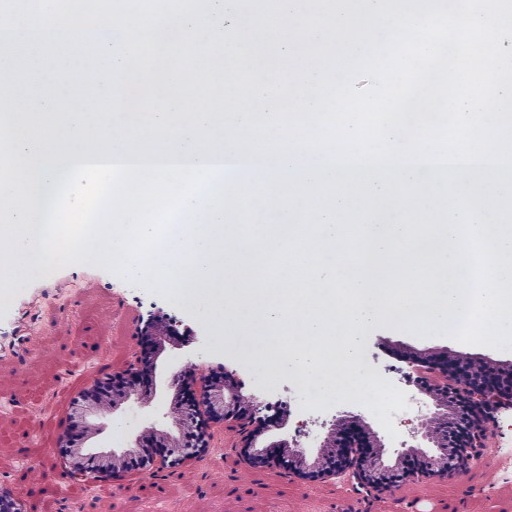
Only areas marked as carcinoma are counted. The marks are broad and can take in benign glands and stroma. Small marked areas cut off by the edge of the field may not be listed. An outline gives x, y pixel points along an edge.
Prostate tissue from a needle core, H&E.
Benign prostatic tissue; no carcinoma.